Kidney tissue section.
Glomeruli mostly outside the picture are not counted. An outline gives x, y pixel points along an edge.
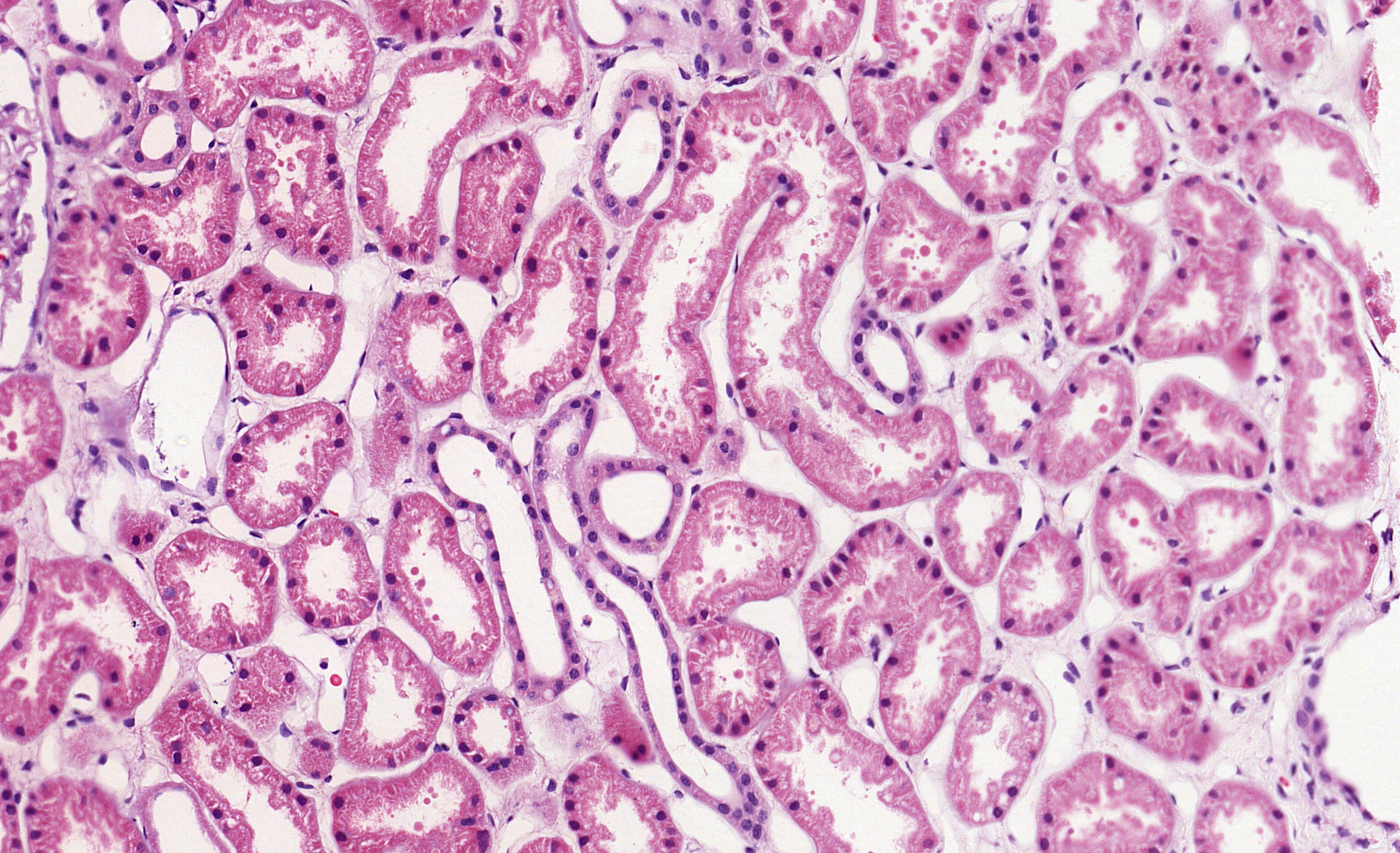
No whole glomerulus in this field.